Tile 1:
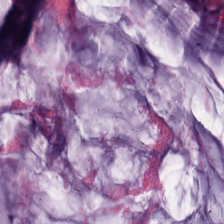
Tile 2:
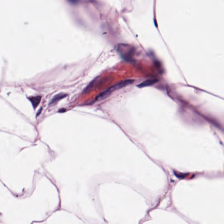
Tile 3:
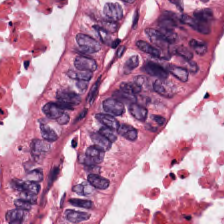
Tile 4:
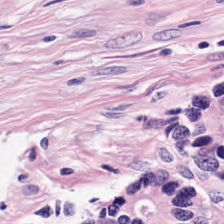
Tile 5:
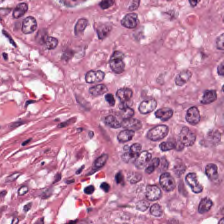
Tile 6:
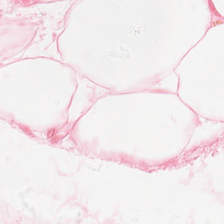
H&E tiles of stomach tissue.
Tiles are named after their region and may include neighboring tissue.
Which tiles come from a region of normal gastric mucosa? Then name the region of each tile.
None of them.
Tile 1: mucin.
Tile 2: adipose tissue.
Tile 3: tumor epithelium.
Tile 4: stroma.
Tile 5: tumor epithelium.
Tile 6: adipose tissue.